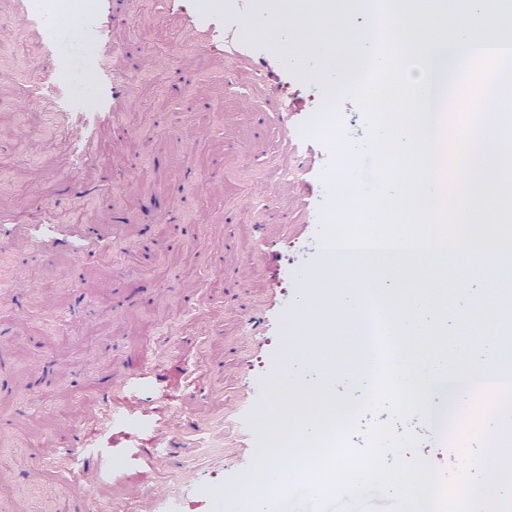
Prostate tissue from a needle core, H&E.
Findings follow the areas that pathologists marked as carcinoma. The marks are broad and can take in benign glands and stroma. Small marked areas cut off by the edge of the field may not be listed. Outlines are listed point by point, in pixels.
No carcinoma. Benign prostate.